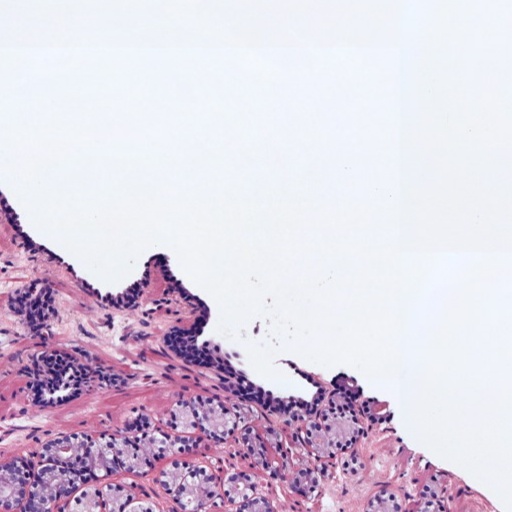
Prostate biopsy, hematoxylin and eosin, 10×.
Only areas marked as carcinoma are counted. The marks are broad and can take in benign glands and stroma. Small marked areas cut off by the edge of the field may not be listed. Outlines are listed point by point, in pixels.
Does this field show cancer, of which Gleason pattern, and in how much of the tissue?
Yes: adenocarcinoma of the prostate, Gleason pattern 4.
Pattern 4 in about 45% of the tissue.
Pattern 4:
376,418 359,400 342,400 308,428 277,434 239,406 200,398 94,416 0,454 0,511 320,511 376,437
340,511 451,511 450,476 430,468 383,465 369,473 360,497